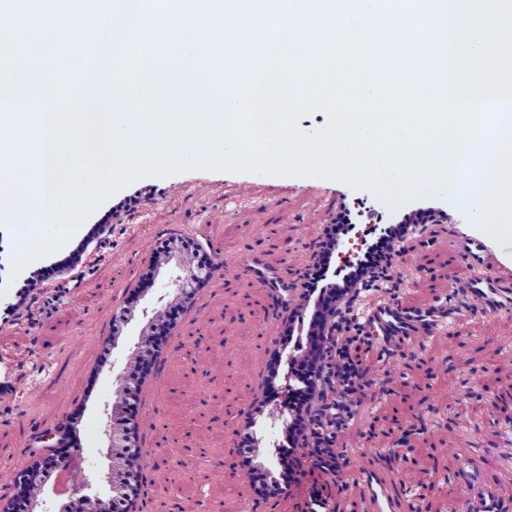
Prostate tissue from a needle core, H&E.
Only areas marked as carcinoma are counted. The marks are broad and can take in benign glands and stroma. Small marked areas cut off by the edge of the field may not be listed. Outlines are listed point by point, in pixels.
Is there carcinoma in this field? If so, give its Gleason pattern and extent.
No carcinoma. Benign prostate.